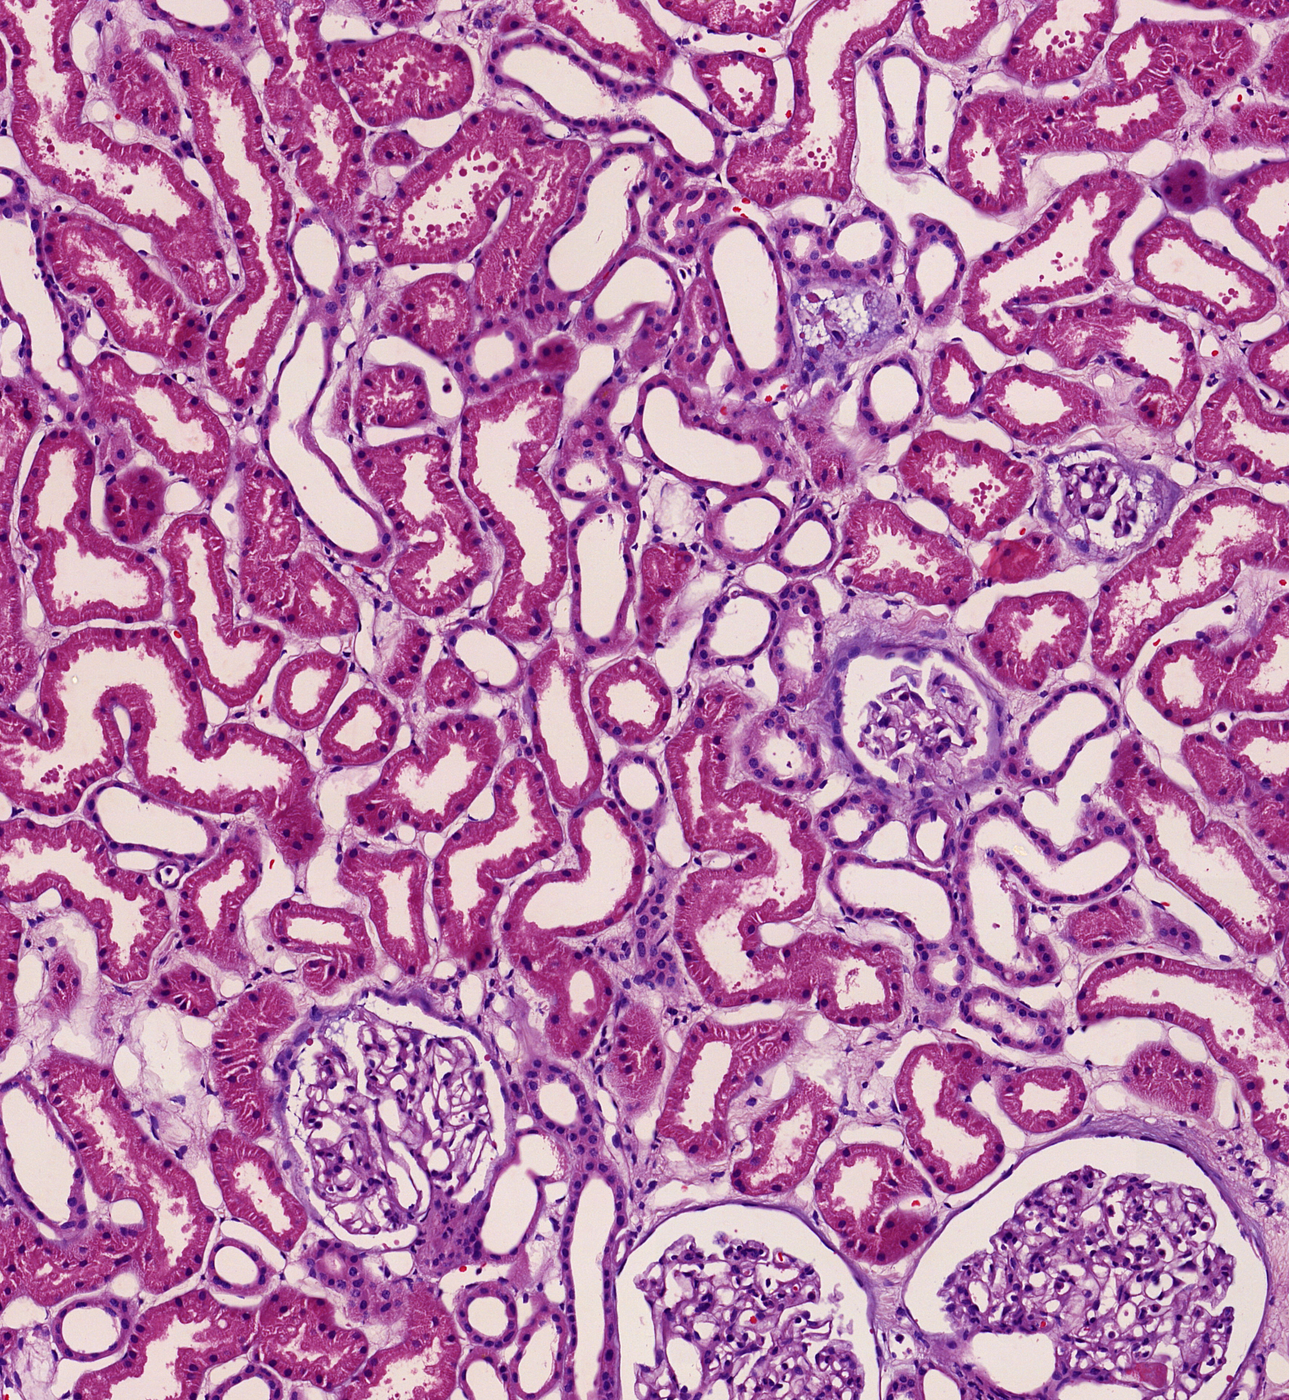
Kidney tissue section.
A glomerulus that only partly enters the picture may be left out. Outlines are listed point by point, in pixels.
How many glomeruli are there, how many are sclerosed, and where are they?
5 glomeruli, none sclerosed.
Normal:
- 400,981 344,994 304,1034 282,1087 289,1144 314,1205 342,1245 397,1255 435,1215 474,1195 506,1147 509,1108 495,1037
- 877,1288 835,1227 780,1196 707,1203 622,1258 603,1398 881,1399 888,1350 (cut by the edge)
- 862,635 830,685 826,742 853,786 912,813 969,798 998,749 995,690 956,647 902,632
- 1286,1246 1198,1139 1131,1112 1030,1157 925,1253 908,1320 950,1380 990,1399 1238,1399 (cut by the edge)
- 1124,443 1074,444 1029,479 1047,534 1099,558 1153,536 1169,480